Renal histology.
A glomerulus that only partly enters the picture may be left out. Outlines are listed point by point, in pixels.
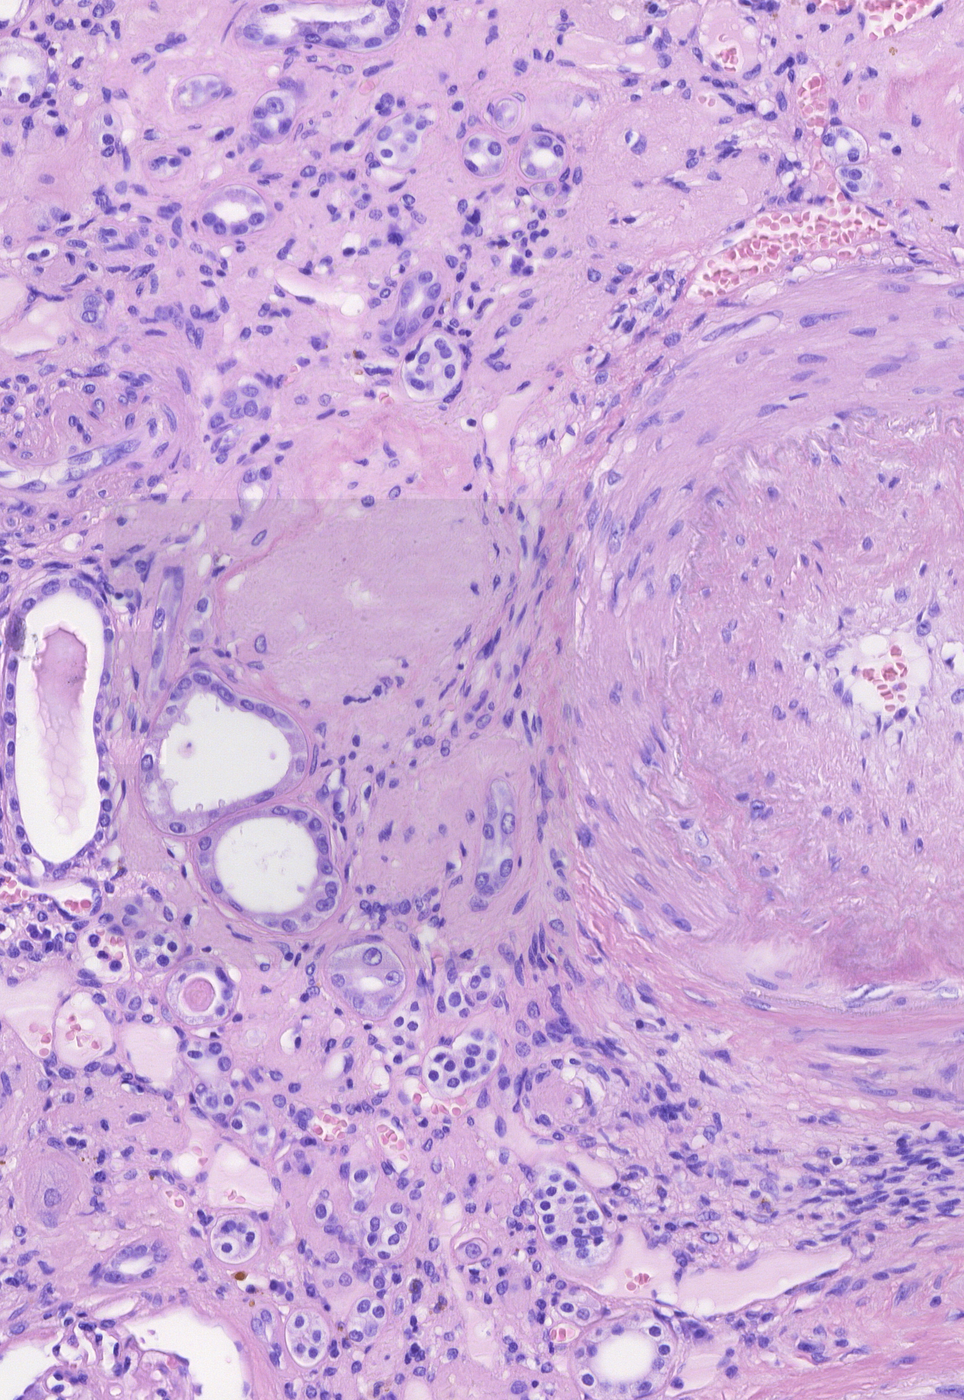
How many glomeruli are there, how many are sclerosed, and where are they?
2 glomeruli: 1 normal and 1 sclerosed.
Sclerosed:
- (465, 434) (388, 392) (331, 412) (241, 499) (189, 610) (237, 680) (310, 705) (396, 696) (476, 640) (521, 580) (512, 504)
Normal:
- (274, 1374) (259, 1328) (218, 1300) (170, 1288) (118, 1294) (0, 1336) (0, 1399) (272, 1399) (cut by the edge)